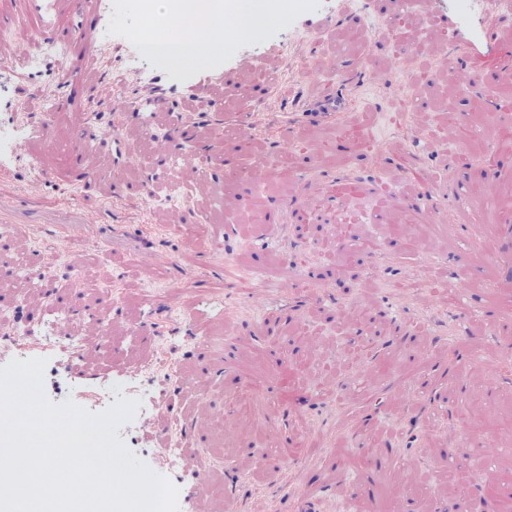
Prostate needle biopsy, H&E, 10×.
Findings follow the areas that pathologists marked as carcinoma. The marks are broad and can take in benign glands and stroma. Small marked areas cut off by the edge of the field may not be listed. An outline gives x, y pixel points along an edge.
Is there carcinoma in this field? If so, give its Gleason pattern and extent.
No carcinoma. Benign prostate.